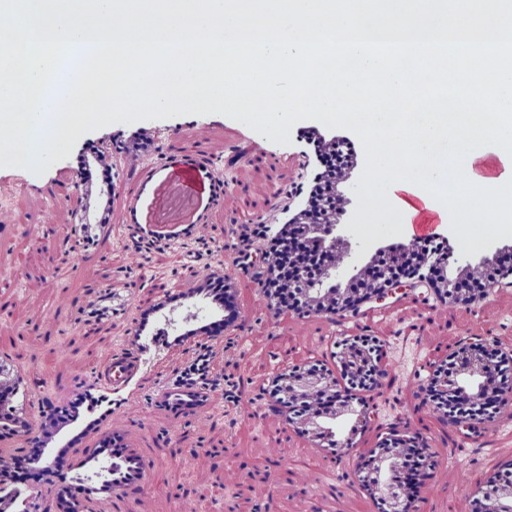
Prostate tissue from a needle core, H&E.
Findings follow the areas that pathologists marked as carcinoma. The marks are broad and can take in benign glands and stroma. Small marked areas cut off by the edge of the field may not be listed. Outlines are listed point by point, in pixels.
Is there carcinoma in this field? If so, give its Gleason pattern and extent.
No carcinoma. Benign prostate.